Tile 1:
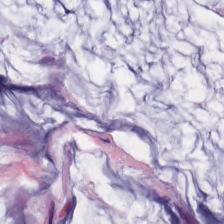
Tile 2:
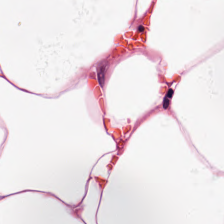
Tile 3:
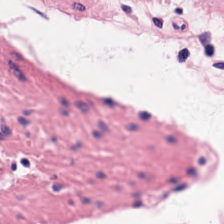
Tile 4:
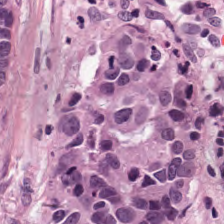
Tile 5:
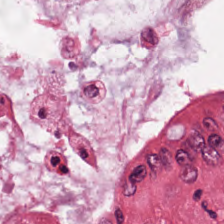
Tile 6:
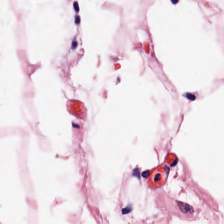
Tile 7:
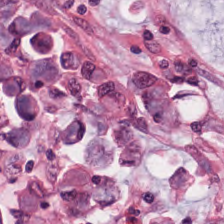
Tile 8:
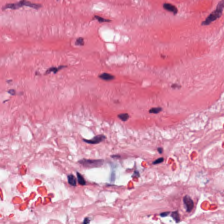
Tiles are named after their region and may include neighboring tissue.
H&E tiles of stomach tissue.
Tile 1: mucin.
Tile 2: adipose tissue.
Tile 3: smooth muscle.
Tile 4: tumor epithelium.
Tile 5: mucin.
Tile 6: adipose tissue.
Tile 7: tumor epithelium.
Tile 8: smooth muscle.